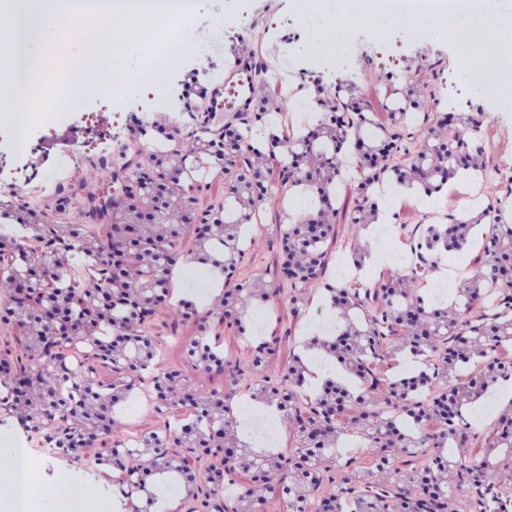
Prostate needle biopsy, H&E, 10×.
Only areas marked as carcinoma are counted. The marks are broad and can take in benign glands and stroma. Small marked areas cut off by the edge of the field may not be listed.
Diagnosis: prostatic adenocarcinoma
Gleason pattern 4: nearly all of the tissue